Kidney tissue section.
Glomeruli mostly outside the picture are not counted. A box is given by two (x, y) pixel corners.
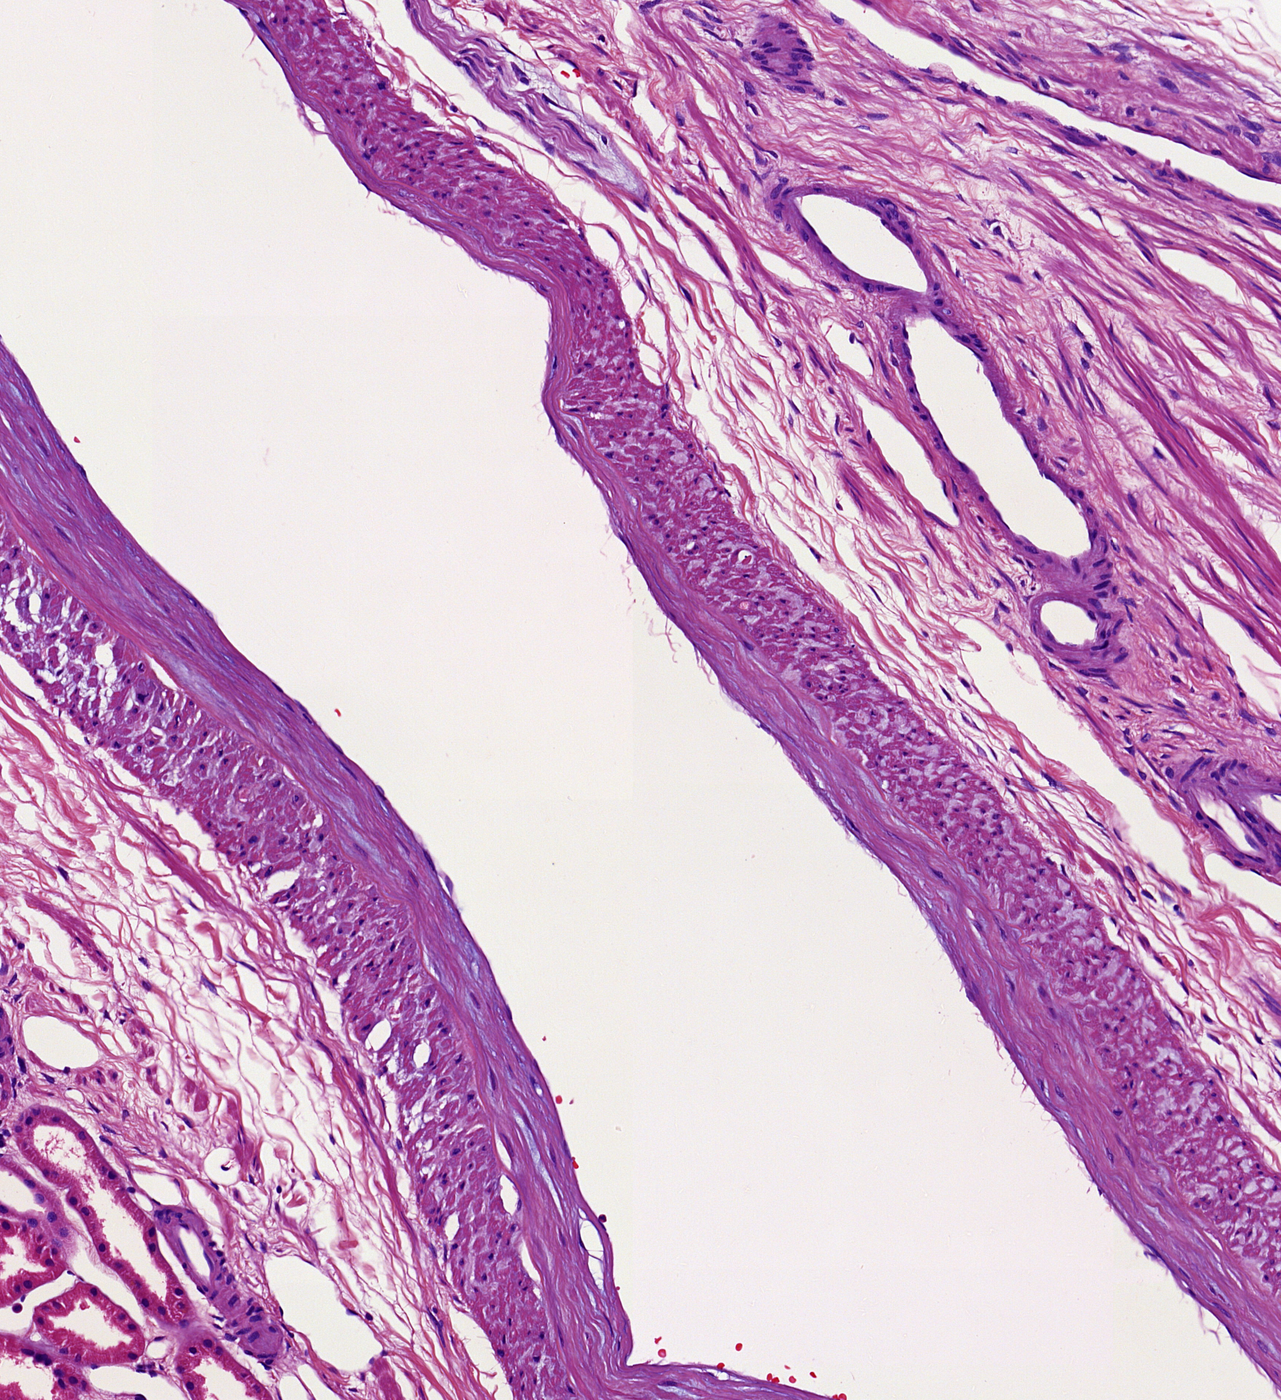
This field holds no glomerulus.